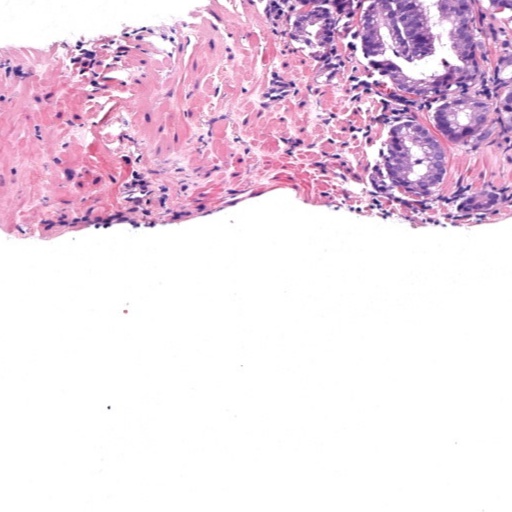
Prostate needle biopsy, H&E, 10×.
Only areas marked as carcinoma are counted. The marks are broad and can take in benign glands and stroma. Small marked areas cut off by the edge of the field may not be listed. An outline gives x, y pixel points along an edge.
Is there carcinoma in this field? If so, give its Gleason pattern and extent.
Yes: prostatic adenocarcinoma, Gleason pattern 3.
Pattern 3 in about 20% of the tissue.
Pattern 3:
511,0 373,0 362,13 367,64 405,104 381,156 384,177 405,196 444,191 443,143 472,146 491,121 511,133